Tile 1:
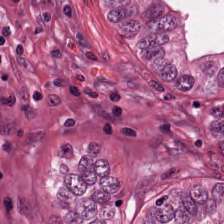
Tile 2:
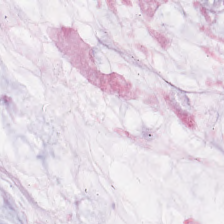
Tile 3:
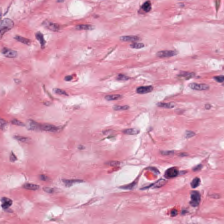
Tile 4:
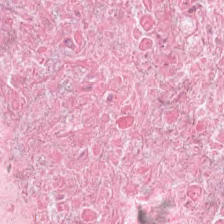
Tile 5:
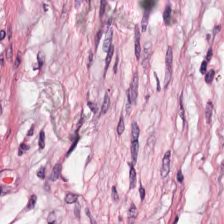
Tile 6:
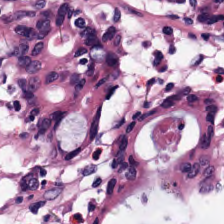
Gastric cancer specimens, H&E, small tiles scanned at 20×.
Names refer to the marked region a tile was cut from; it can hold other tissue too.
Tile 1: tumor epithelium.
Tile 2: mucin.
Tile 3: smooth muscle.
Tile 4: debris.
Tile 5: stroma.
Tile 6: tumor epithelium.